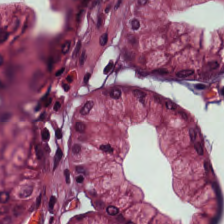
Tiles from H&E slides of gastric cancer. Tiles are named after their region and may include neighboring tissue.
Normal gastric mucosa.